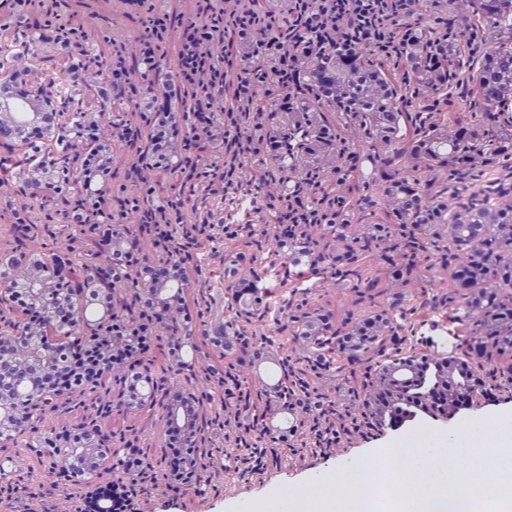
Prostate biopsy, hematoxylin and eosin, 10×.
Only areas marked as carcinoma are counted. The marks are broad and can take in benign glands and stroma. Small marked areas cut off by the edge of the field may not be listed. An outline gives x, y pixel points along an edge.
Diagnosis: prostatic adenocarcinoma
Gleason pattern 4: nearly all of the tissue
No cribriform glands.
Pattern 4:
0,0 0,511 164,511 511,387 511,0